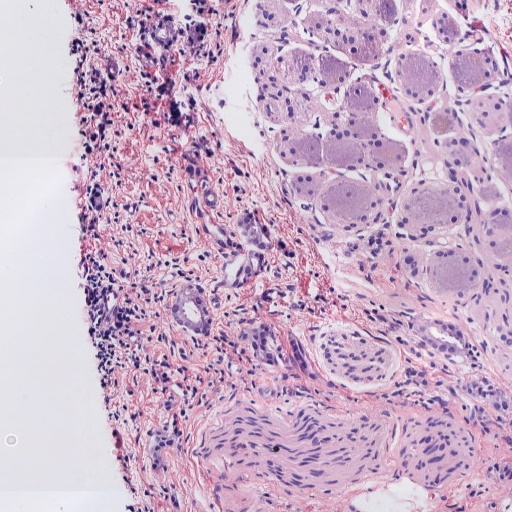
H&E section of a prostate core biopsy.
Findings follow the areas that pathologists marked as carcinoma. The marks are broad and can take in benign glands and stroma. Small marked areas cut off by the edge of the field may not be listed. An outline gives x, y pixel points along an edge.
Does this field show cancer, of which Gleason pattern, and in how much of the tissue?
Yes: prostatic adenocarcinoma, Gleason pattern 3.
Pattern 3 in about 10% of the tissue.
Pattern 3:
(186, 393) (179, 400) (173, 399) (170, 395) (166, 396) (160, 409) (160, 416) (165, 422) (158, 429) (150, 426) (145, 433) (144, 441) (147, 446) (149, 466) (159, 468) (162, 478) (172, 477) (166, 454) (182, 455) (187, 444) (187, 426) (184, 422) (190, 414) (184, 407) (190, 397)
(159, 14) (151, 23) (151, 30) (160, 47) (160, 65) (177, 86) (190, 116) (190, 137) (185, 151) (186, 172) (191, 179) (197, 180) (200, 187) (199, 196) (203, 203) (210, 209) (222, 211) (235, 219) (250, 248) (225, 262) (209, 292) (205, 292) (196, 279) (183, 282) (173, 295) (171, 318) (186, 333) (204, 341) (208, 357) (201, 368) (203, 373) (210, 374) (214, 369) (226, 367) (226, 352) (215, 343) (217, 309) (223, 304) (223, 293) (240, 292) (260, 274) (264, 268) (265, 258) (274, 256) (285, 268) (287, 278) (281, 285) (269, 287) (259, 294) (258, 304) (263, 311) (258, 326) (242, 327) (239, 345) (248, 347) (251, 354) (249, 358) (266, 368) (281, 367) (289, 378) (302, 379) (310, 384) (322, 384) (321, 377) (309, 364) (305, 345) (299, 334) (287, 329) (283, 335) (276, 319) (284, 313) (305, 314) (313, 310) (312, 300) (298, 292) (299, 275) (296, 263) (300, 255) (294, 251) (292, 242) (288, 241) (274, 222) (267, 218) (263, 209) (253, 205) (244, 211) (239, 206) (248, 194) (240, 181) (247, 180) (249, 173) (244, 166) (226, 156) (213, 131) (206, 131) (202, 127) (201, 107) (195, 98) (204, 84) (201, 65) (186, 69) (183, 64) (193, 62) (202, 55) (209, 36) (204, 27) (209, 25) (200, 21) (190, 21) (183, 25) (171, 16)
(405, 324) (406, 333) (413, 343) (440, 356) (456, 359) (469, 368) (458, 381) (457, 391) (470, 405) (487, 407) (504, 422) (511, 422) (511, 398) (504, 393) (501, 384) (494, 381) (475, 357) (471, 356) (467, 344) (469, 336) (462, 326) (452, 319) (437, 316) (417, 317)